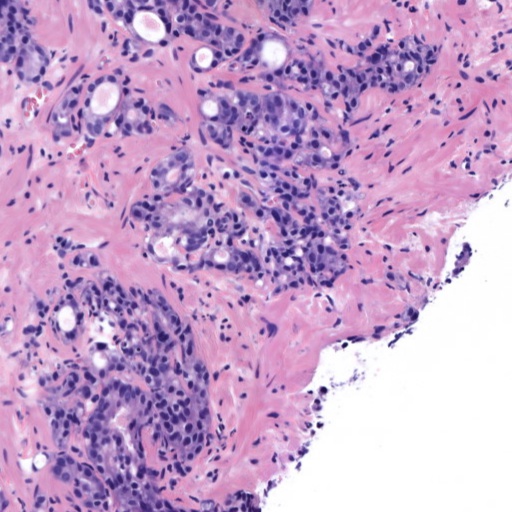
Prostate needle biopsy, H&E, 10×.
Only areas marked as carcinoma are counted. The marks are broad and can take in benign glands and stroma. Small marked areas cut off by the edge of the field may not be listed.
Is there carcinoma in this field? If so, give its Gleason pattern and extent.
Yes: prostatic adenocarcinoma, Gleason pattern 4.
Pattern 4 in about 60% of the tissue.